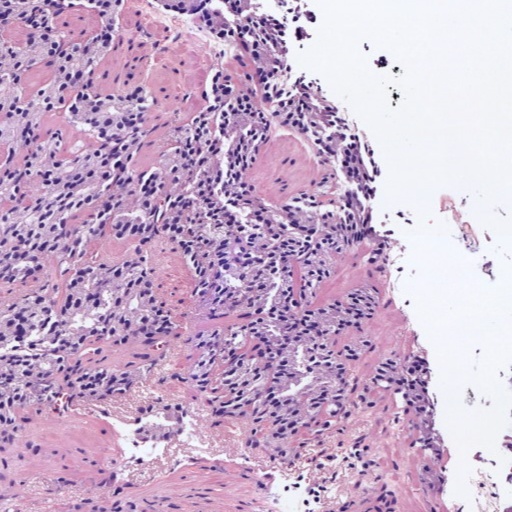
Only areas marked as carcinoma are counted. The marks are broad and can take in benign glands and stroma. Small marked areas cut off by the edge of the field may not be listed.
Prostate biopsy, hematoxylin and eosin, 10×.
Adenocarcinoma, Gleason pattern 4 in about 70% of the tissue.